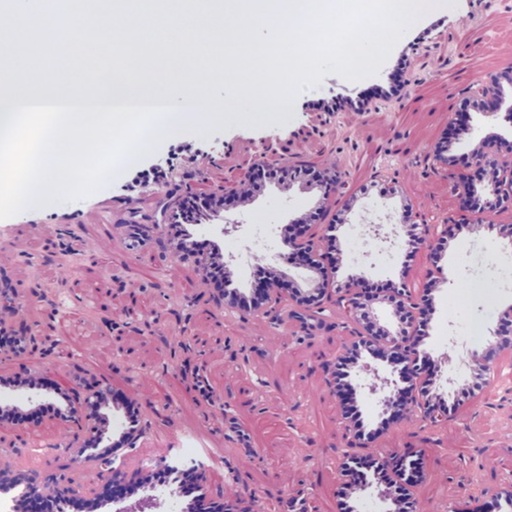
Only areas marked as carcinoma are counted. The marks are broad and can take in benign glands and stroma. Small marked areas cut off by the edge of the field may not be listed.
Prostate biopsy, hematoxylin and eosin, 10×.
No carcinoma. Benign prostate.